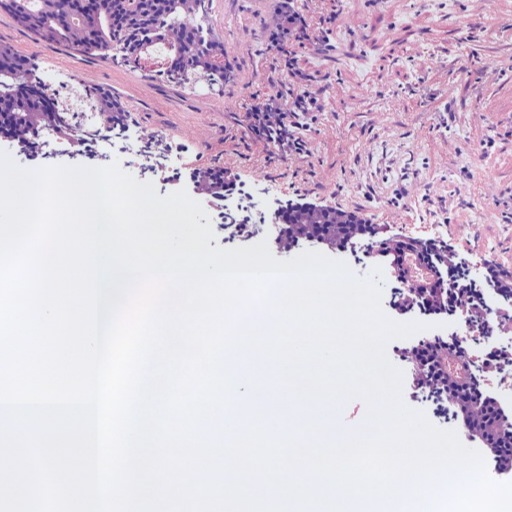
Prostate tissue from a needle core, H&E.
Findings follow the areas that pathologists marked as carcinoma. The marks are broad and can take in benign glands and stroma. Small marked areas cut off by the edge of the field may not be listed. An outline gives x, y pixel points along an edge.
Diagnosis: adenocarcinoma of the prostate
Gleason pattern 4: about 40% of the tissue
Cribriform pattern: absent.
Pattern 4:
0,130 29,163 143,142 118,70 212,102 241,66 249,11 242,0 0,0
278,215 285,229 285,244 323,246 333,255 348,255 363,270 369,260 386,259 388,273 397,273 413,296 416,316 461,319 460,329 437,331 416,341 420,378 447,416 460,425 463,437 481,444 490,454 490,464 511,476 511,409 502,403 502,393 511,392 508,274 489,262 471,262 449,247 415,240 373,215 351,215 333,208 295,208